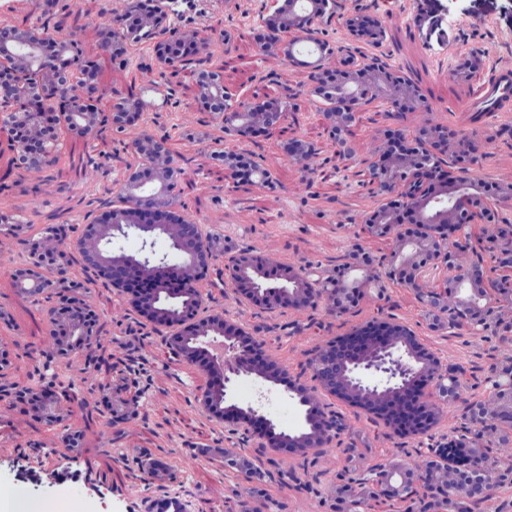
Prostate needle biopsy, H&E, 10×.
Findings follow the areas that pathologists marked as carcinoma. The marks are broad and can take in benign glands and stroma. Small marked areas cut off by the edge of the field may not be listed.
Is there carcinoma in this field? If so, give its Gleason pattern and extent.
Yes: adenocarcinoma, Gleason pattern 4.
Pattern 4 in nearly all of the tissue.